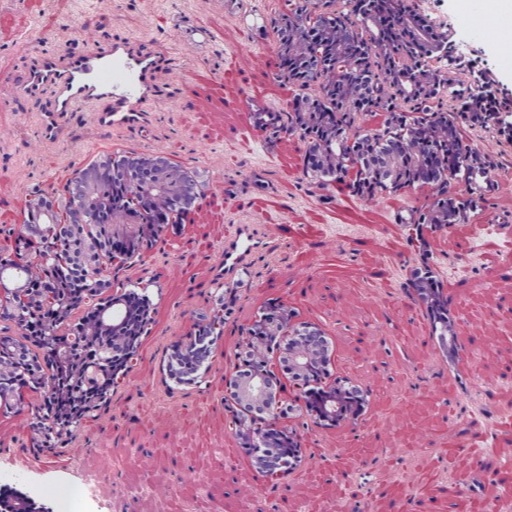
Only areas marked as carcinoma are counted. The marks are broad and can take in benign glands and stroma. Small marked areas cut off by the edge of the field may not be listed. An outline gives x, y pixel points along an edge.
H&E section of a prostate core biopsy.
Diagnosis: adenocarcinoma
Gleason pattern 4: about 50% of the tissue
Pattern 4:
(511, 83) (421, 0) (274, 1) (263, 17) (261, 74) (272, 99) (241, 117) (247, 142) (274, 165) (270, 173) (198, 177) (149, 156) (100, 151) (65, 161) (60, 192) (40, 183) (16, 188) (0, 252) (0, 322) (18, 329) (0, 333) (0, 431) (31, 402) (25, 448) (32, 460) (64, 465) (81, 454) (163, 320) (160, 298) (103, 295) (103, 288) (186, 220) (201, 222) (203, 198) (228, 188) (289, 188) (340, 220) (404, 216) (403, 303) (427, 355) (457, 383) (460, 316) (437, 247) (444, 234) (480, 220) (502, 187)
(202, 281) (191, 311) (156, 355) (149, 374) (151, 398) (187, 402) (217, 375) (216, 409) (232, 471) (252, 493) (271, 493) (300, 473) (307, 429) (360, 429) (372, 411) (371, 396) (340, 375) (338, 333) (320, 320) (299, 321) (302, 300) (282, 298) (241, 313) (249, 283) (210, 289) (209, 281)